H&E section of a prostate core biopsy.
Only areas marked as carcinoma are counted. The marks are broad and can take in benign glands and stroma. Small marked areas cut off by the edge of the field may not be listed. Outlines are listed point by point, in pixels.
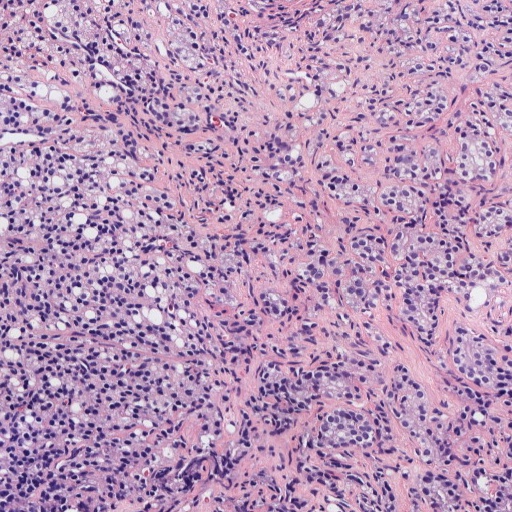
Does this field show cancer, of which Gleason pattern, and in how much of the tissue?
Yes: adenocarcinoma of the prostate, Gleason pattern 4.
Pattern 4 in nearly all of the tissue.
Pattern 4:
0,0 0,506 511,511 511,0